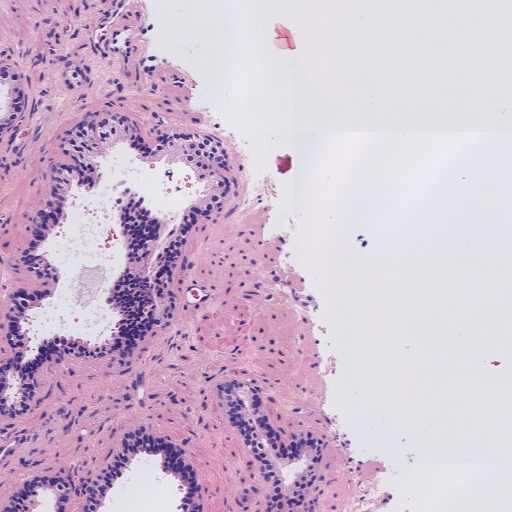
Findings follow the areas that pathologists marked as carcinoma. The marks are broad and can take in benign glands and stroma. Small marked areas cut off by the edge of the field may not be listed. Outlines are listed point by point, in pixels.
Prostate needle biopsy, H&E, 10×.
No carcinoma. Benign prostate.